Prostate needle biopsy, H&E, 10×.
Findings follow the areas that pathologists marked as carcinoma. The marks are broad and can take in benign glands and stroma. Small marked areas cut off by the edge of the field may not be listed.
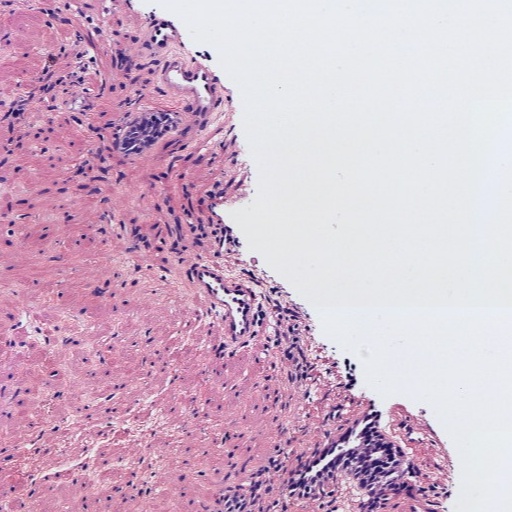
No carcinoma. Benign prostate.